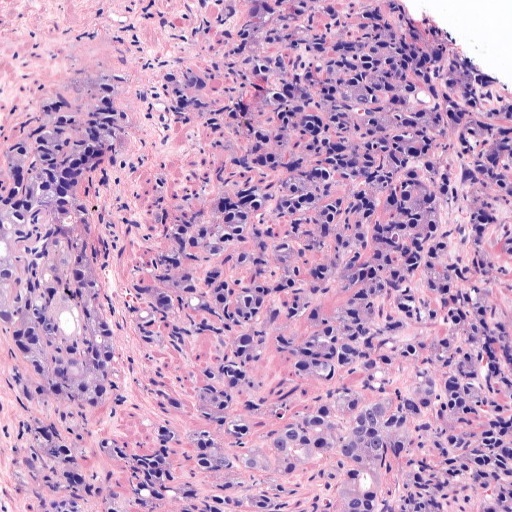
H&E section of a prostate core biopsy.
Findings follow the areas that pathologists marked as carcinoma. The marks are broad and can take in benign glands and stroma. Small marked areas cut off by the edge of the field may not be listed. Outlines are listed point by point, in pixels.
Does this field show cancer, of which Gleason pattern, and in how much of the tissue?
Yes: prostatic adenocarcinoma, Gleason pattern 5.
Pattern 5 in about 70% of the tissue.
Pattern 5:
235,0 223,35 148,77 154,135 199,169 174,192 151,175 118,282 177,346 191,406 110,471 20,421 10,490 28,511 511,511 511,114 387,0